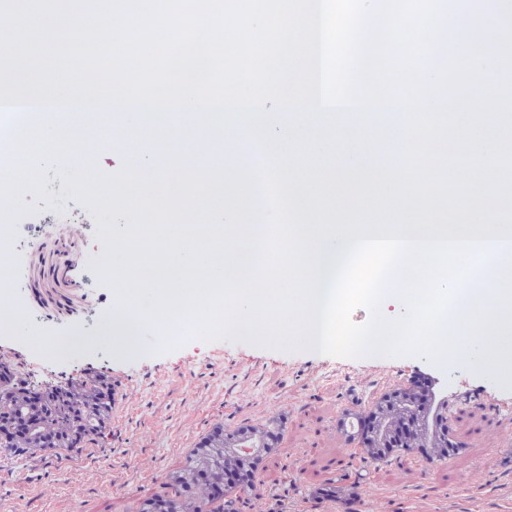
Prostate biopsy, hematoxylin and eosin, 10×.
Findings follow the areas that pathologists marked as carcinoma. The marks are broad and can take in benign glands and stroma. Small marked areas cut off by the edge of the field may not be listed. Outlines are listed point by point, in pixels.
Adenocarcinoma of the prostate, Gleason pattern 4 in about 45% of the tissue.
Pattern 4:
0,351 0,442 52,475 94,450 130,456 111,429 135,393 131,376 102,368 27,367
292,418 285,411 261,407 235,415 190,453 167,459 137,458 151,476 129,511 228,511 241,503 272,455 286,442
492,392 456,380 455,389 442,390 437,375 418,367 398,378 374,378 358,390 329,393 316,404 316,424 343,446 324,467 300,478 296,498 319,511 359,511 365,470 390,461 419,473 447,461 466,425 496,404